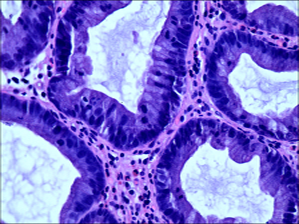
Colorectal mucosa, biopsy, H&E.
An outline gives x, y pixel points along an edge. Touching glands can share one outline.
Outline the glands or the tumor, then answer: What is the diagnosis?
Glands:
(52, 0) (0, 2) (0, 67) (23, 70) (44, 47)
(0, 96) (0, 221) (77, 223) (104, 200) (100, 160) (50, 110)
(73, 0) (59, 21) (59, 74) (48, 97) (119, 149) (143, 144) (179, 104) (174, 91) (186, 71) (194, 0)
(152, 175) (167, 223) (298, 223) (298, 182) (285, 161) (219, 123) (182, 124)
(222, 34) (204, 75) (215, 105) (259, 133) (298, 140) (298, 52) (260, 41) (243, 27)
Low-grade dysplasia (intraepithelial neoplasia).